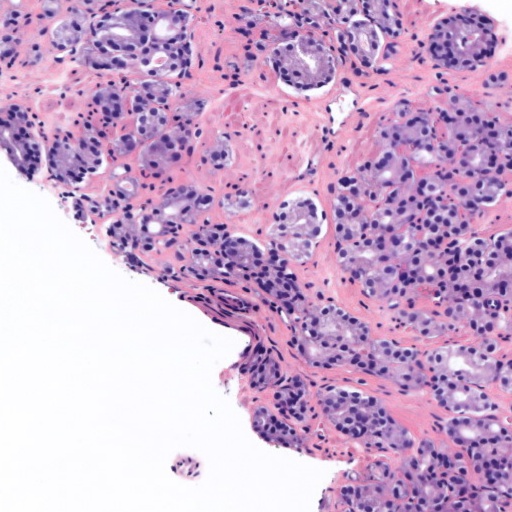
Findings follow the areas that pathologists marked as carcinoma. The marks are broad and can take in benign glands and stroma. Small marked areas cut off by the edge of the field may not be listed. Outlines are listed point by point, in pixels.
Prostate biopsy, hematoxylin and eosin, 10×.
Adenocarcinoma of the prostate, Gleason pattern 4 in about 80% of the tissue.
Cribriform pattern: absent.
Pattern 4:
(0, 0) (1, 135) (150, 274) (266, 328) (243, 375) (256, 410) (366, 468) (335, 511) (511, 511) (511, 111) (431, 98) (334, 212) (300, 187) (260, 232) (214, 181) (217, 86) (367, 88) (402, 54) (407, 2)